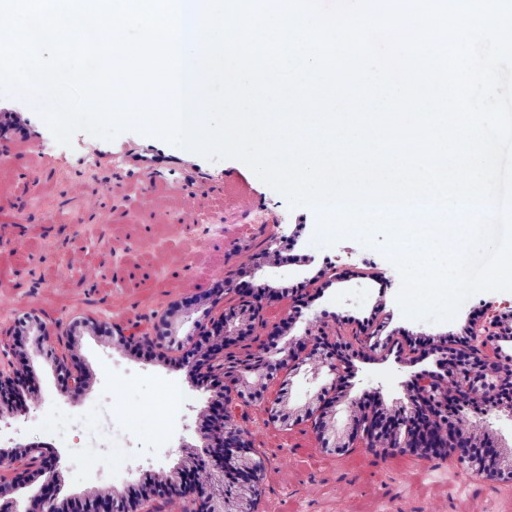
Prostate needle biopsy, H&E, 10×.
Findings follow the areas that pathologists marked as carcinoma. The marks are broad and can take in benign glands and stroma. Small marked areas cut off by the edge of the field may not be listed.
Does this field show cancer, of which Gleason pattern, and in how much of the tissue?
No carcinoma. Benign prostate.